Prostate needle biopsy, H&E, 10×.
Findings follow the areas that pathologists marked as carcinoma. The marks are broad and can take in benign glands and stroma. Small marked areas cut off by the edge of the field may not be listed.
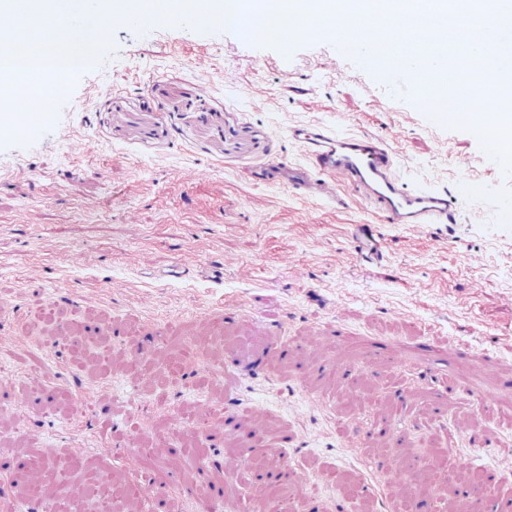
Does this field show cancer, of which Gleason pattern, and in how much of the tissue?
No carcinoma. Benign prostate.